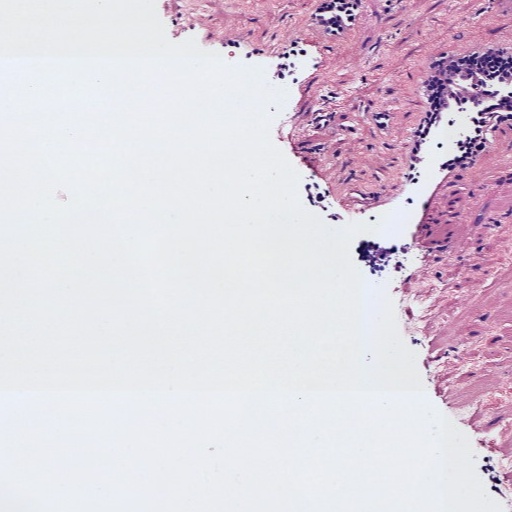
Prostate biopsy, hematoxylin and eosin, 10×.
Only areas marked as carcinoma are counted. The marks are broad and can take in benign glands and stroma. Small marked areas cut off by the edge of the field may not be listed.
Benign prostatic tissue; no carcinoma.